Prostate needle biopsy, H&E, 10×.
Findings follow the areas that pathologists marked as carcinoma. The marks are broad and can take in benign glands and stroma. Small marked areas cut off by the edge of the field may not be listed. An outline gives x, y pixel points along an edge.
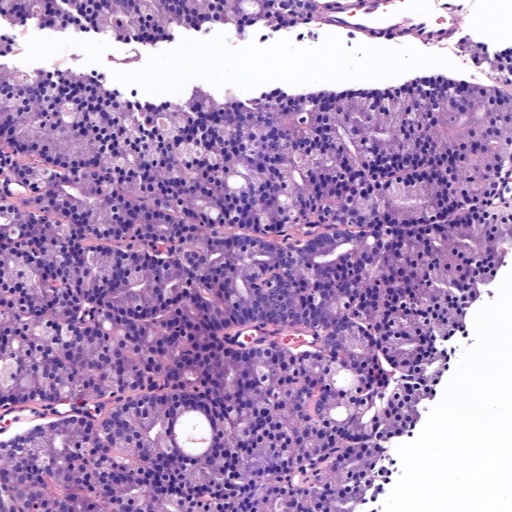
Diagnosis: adenocarcinoma of the prostate
Gleason pattern 4: about 80% of the tissue
There is a cribriform component.
Pattern 4:
0,67 0,511 340,511 511,247 511,93 144,109